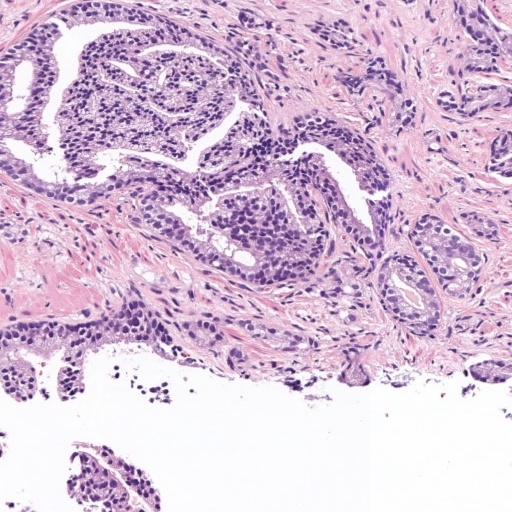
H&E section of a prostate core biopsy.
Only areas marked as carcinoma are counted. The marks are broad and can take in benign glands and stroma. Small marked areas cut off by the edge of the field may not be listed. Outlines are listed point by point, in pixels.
Diagnosis: adenocarcinoma
Gleason pattern 4: about 15% of the tissue
Gleason pattern 3: about 5% of the tissue
Pattern 4:
183,0 263,40 385,72 388,136 511,190 511,0
Pattern 3:
428,205 408,214 398,243 373,264 367,278 386,327 410,342 449,331 489,287 487,262 471,236